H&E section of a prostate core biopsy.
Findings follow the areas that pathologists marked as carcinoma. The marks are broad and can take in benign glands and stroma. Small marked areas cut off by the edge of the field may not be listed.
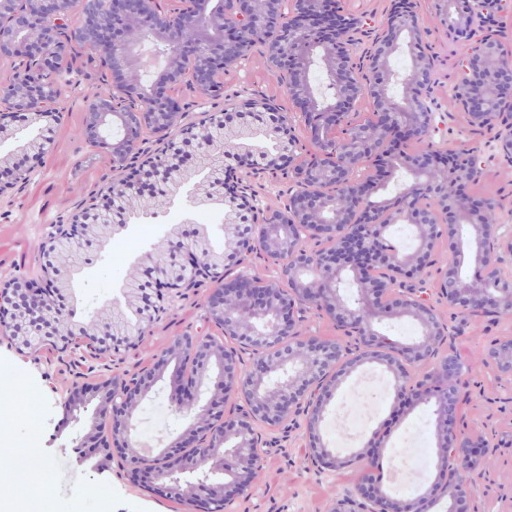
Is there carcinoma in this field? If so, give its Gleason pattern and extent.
Yes: adenocarcinoma, Gleason pattern 3.
Pattern 3 in about 65% of the tissue.